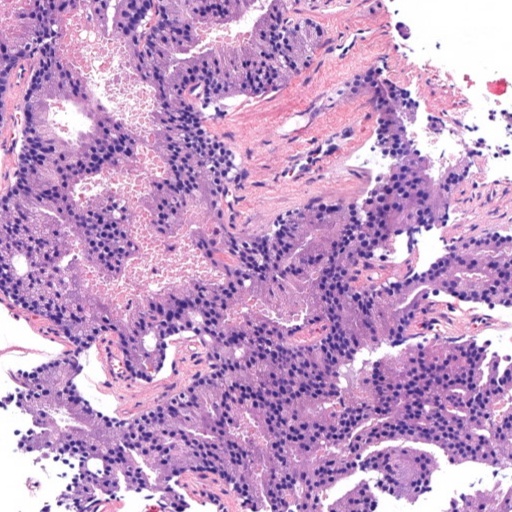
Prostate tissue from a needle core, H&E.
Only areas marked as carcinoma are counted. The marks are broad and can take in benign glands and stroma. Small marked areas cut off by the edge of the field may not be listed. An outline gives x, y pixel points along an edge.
Diagnosis: adenocarcinoma
Gleason pattern 4: about 75% of the tissue
Cribriform pattern: absent.
Pattern 4:
0,0 0,295 71,350 73,409 128,487 165,498 215,475 253,511 325,511 383,438 511,465 511,343 403,341 370,390 338,384 422,304 511,299 509,232 470,235 416,274 376,261 439,219 389,74 347,147 368,180 299,201 262,235 211,113 317,58 301,0